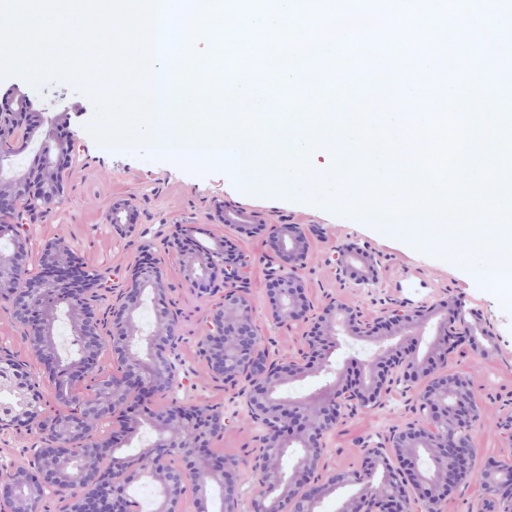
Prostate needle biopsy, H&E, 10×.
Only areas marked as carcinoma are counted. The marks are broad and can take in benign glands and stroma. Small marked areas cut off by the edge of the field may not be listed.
Prostatic adenocarcinoma, Gleason pattern 3 in about 80% of the tissue.